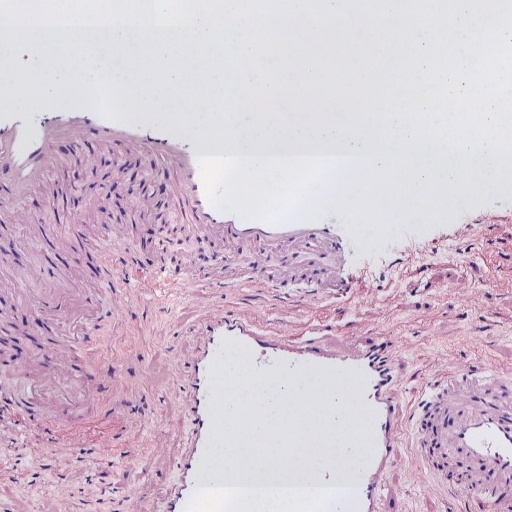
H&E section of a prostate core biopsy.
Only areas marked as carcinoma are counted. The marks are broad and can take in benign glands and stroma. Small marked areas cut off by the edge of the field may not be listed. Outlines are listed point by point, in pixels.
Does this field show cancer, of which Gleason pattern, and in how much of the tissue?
No carcinoma. Benign prostate.